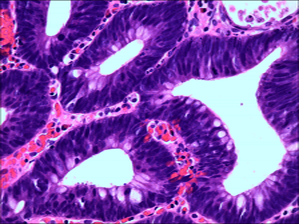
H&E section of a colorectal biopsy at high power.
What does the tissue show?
High-grade dysplasia (intraepithelial neoplasia).